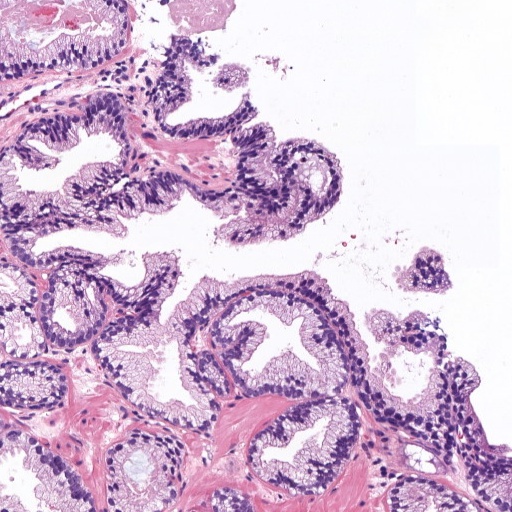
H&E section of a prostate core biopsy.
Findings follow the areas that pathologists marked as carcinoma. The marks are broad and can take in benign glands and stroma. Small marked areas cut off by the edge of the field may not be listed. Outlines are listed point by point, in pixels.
Adenocarcinoma, Gleason pattern 3 in nearly all of the tissue.
Pattern 3:
0,0 0,459 31,474 0,511 511,511 511,440 438,314 353,309 316,266 186,280 173,248 128,246 180,202 243,249 342,200 339,155 279,135 212,49 239,0
391,268 394,286 405,295 443,297 455,286 452,274 447,268 446,256 426,243 411,254 408,262 397,262